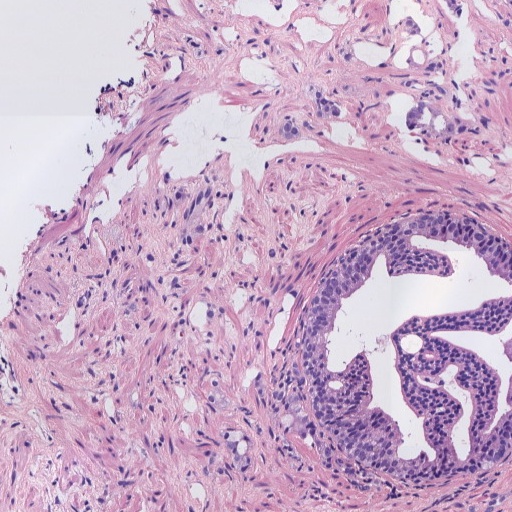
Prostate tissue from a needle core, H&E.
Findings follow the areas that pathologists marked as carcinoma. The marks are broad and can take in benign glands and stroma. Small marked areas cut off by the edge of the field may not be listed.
Adenocarcinoma of the prostate, Gleason pattern 4 in under 5% and pattern 3 in under 5% of the tissue.